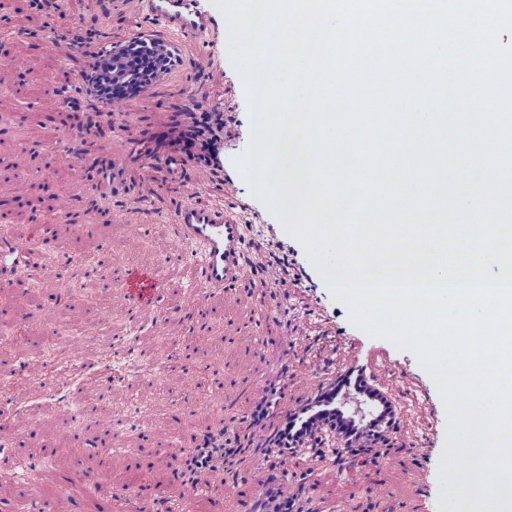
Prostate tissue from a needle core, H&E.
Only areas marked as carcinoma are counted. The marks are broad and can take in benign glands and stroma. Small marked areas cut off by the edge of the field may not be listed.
Benign prostatic tissue; no carcinoma.